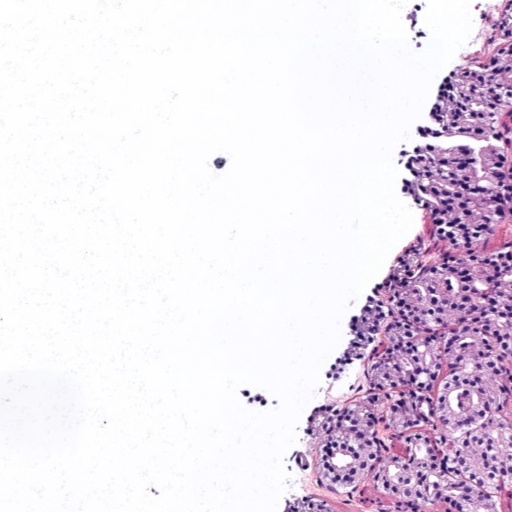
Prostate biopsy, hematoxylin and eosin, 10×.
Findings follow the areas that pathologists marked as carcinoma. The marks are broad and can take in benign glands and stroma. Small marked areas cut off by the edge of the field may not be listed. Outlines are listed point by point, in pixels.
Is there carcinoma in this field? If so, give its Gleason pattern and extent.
Yes: adenocarcinoma, Gleason pattern 4.
Pattern 4 in about 75% of the tissue.
No cribriform glands.
Pattern 4:
511,52 457,114 457,191 373,312 373,397 310,511 511,511